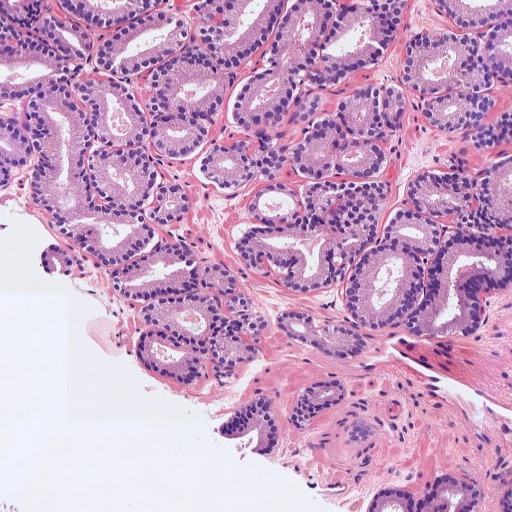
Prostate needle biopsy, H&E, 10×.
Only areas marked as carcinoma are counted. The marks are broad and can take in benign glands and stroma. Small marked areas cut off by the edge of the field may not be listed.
Adenocarcinoma of the prostate, Gleason pattern 3 in about 85% of the tissue.